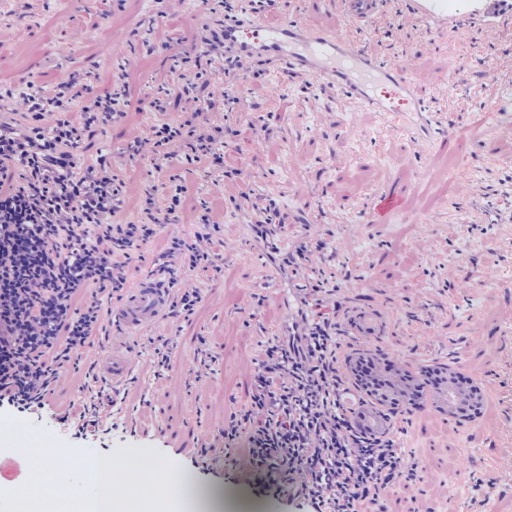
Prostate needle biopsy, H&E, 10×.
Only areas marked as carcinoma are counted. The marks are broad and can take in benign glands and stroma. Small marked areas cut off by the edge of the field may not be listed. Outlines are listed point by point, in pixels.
Adenocarcinoma of the prostate, Gleason pattern 3 in about 5% of the tissue.
Pattern 3:
(250, 224) (276, 288) (314, 319) (333, 351) (347, 362) (351, 377) (363, 395) (386, 407) (419, 405) (428, 410) (448, 411) (465, 434) (511, 449) (511, 424) (486, 409) (471, 379) (458, 364) (425, 347) (417, 347) (402, 332) (376, 328) (359, 335) (339, 320) (320, 287) (291, 258) (283, 242)